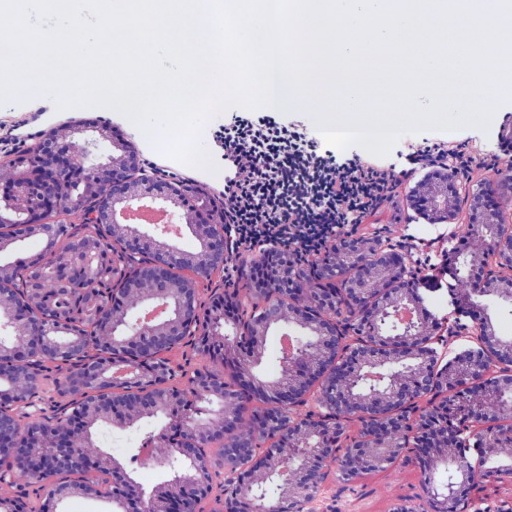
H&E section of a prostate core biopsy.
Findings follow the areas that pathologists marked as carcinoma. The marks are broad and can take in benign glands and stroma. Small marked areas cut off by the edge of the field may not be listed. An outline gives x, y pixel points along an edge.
Adenocarcinoma of the prostate, Gleason pattern 3 in about 85% of the tissue.
Pattern 3:
0,137 0,511 511,511 511,147 264,275 124,135